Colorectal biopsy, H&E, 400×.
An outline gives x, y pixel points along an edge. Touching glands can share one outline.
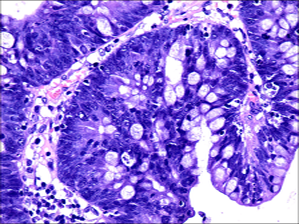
This is high-grade dysplasia (intraepithelial neoplasia).
Epithelium:
166,0 0,0 0,223 33,223 17,170 28,86 60,77
298,0 241,0 266,117 252,156 243,147 239,106 247,84 234,34 221,24 210,33 163,26 125,41 79,84 61,123 60,181 96,205 106,223 183,223 194,214 188,192 204,118 213,185 243,205 271,199 298,147